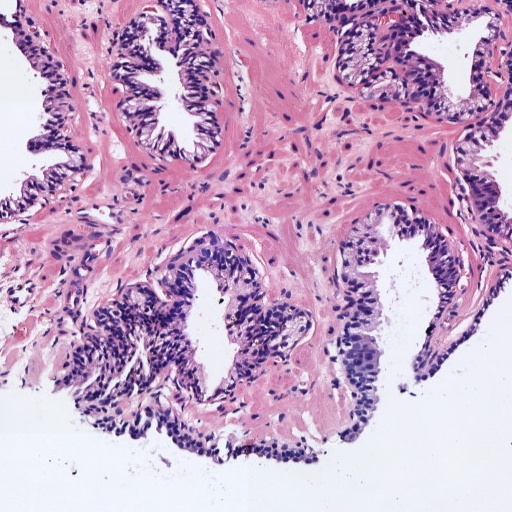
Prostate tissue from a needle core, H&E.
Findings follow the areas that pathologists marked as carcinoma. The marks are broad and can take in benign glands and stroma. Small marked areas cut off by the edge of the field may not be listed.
Benign prostatic tissue; no carcinoma.